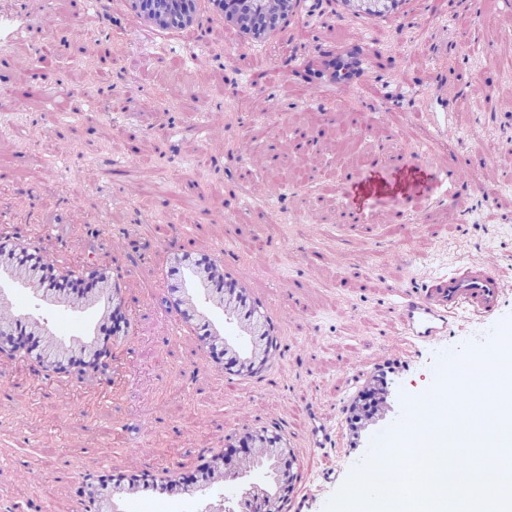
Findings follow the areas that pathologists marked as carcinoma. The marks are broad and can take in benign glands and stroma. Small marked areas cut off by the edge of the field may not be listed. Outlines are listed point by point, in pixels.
H&E section of a prostate core biopsy.
Benign prostatic tissue; no carcinoma.